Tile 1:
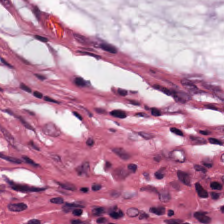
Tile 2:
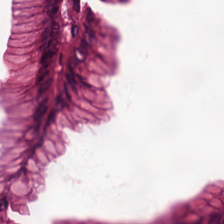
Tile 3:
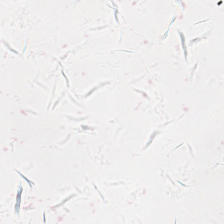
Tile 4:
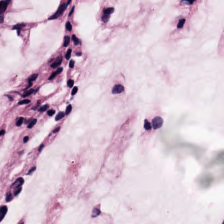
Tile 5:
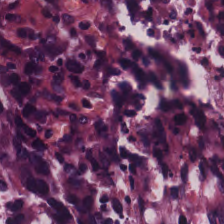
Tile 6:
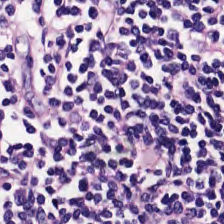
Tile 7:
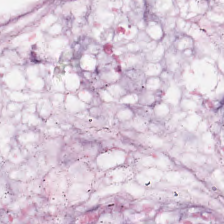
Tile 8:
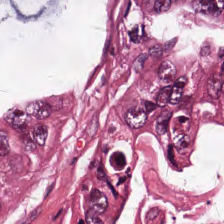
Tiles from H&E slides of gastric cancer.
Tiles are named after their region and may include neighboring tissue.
Tile 1: stroma.
Tile 2: normal gastric mucosa.
Tile 3: mucin.
Tile 4: mucin.
Tile 5: tumor epithelium.
Tile 6: lymphocyte aggregate.
Tile 7: mucin.
Tile 8: tumor epithelium.